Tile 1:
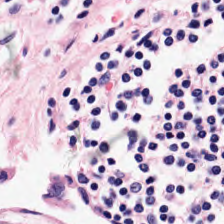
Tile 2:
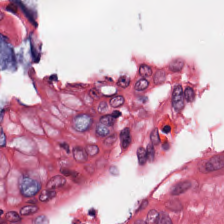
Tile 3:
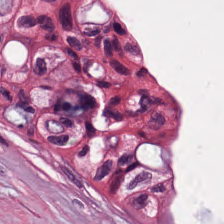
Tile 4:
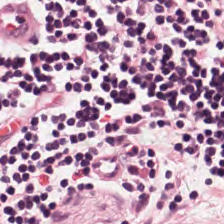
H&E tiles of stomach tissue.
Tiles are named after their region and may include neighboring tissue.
Tile 1: lymphocyte aggregate.
Tile 2: normal mucosa.
Tile 3: tumor epithelium.
Tile 4: lymphocyte aggregate.